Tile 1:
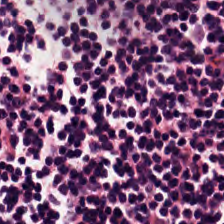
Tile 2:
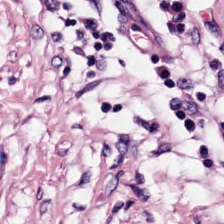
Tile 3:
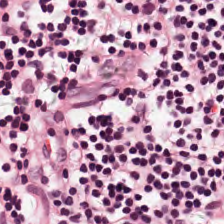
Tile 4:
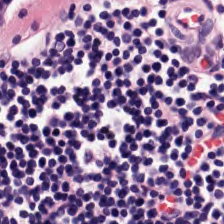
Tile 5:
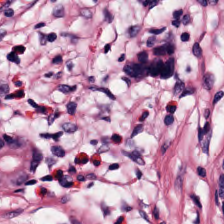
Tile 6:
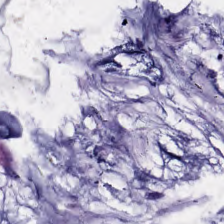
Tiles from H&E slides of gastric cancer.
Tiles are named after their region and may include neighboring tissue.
Tile 1: lymphocyte aggregate.
Tile 2: stroma.
Tile 3: lymphocyte aggregate.
Tile 4: lymphocyte aggregate.
Tile 5: stroma.
Tile 6: mucus.